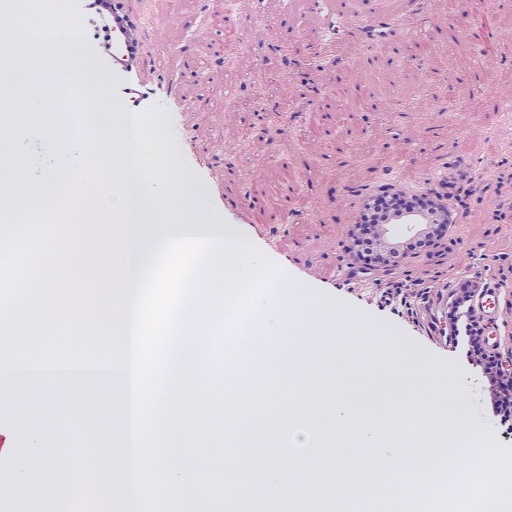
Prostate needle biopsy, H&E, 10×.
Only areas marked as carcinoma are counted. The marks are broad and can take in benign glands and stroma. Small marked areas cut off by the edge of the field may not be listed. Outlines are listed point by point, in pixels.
Benign prostatic tissue; no carcinoma.